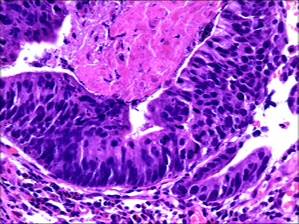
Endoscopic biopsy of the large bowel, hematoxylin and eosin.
Diagnosis: colorectal adenocarcinoma.